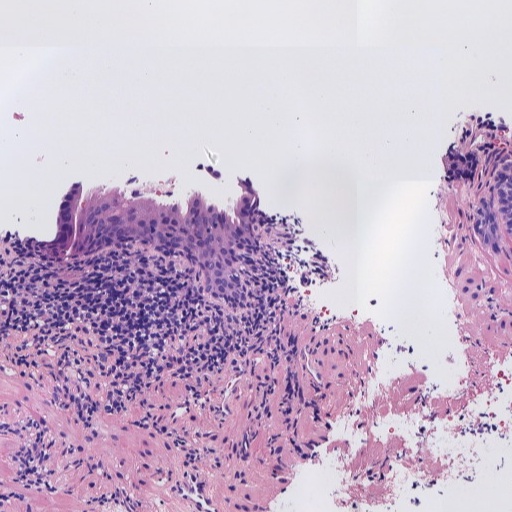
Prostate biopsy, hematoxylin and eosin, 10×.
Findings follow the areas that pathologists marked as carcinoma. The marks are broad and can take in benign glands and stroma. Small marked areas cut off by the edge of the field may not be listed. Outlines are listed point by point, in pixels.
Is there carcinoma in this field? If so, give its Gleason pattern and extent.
No carcinoma. Benign prostate.